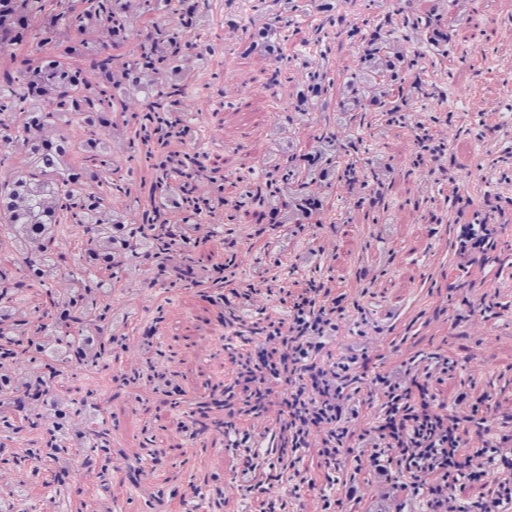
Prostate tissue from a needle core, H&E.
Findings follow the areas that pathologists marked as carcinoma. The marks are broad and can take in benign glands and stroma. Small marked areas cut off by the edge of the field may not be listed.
Diagnosis: prostatic adenocarcinoma
Gleason pattern 5: nearly all of the tissue